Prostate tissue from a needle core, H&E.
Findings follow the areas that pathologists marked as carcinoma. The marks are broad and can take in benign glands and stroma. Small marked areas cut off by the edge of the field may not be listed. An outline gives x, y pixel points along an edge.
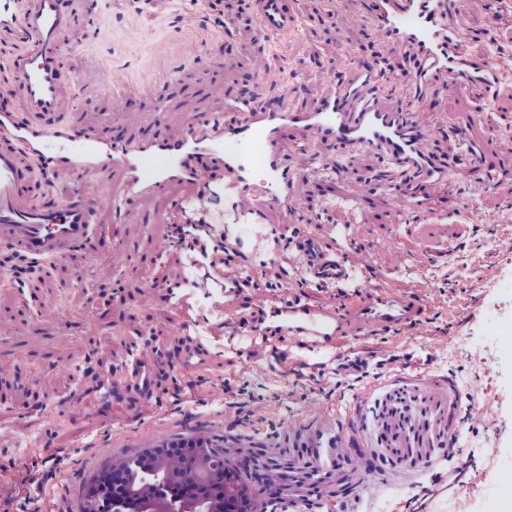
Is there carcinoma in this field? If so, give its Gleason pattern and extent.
Yes: prostatic adenocarcinoma, Gleason pattern 4.
Pattern 4 in under 5% of the tissue.
Pattern 4:
(259, 503) (243, 478) (210, 455) (205, 441) (173, 438) (103, 466) (88, 483) (80, 511) (258, 511)